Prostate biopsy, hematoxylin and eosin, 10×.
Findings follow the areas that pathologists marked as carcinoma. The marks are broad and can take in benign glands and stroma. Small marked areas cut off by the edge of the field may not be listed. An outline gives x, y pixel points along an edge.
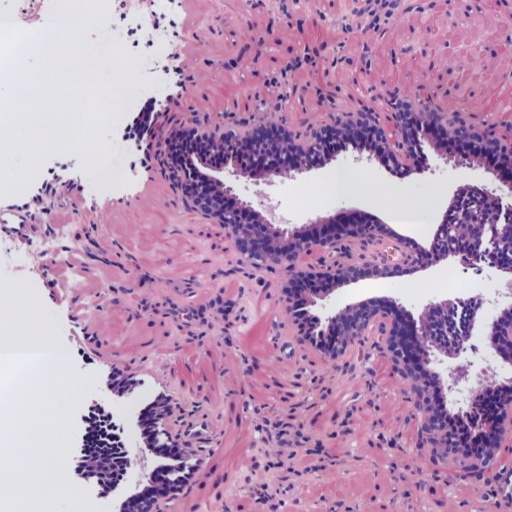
No carcinoma. Benign prostate.